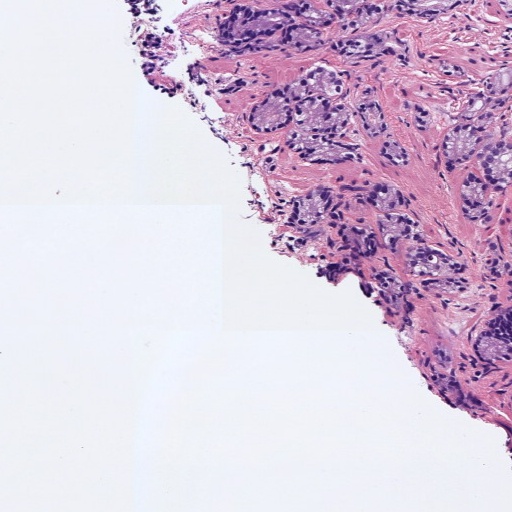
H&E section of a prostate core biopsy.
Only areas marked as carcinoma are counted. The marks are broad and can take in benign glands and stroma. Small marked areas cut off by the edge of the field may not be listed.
Diagnosis: adenocarcinoma
Gleason pattern 3: about 80% of the tissue